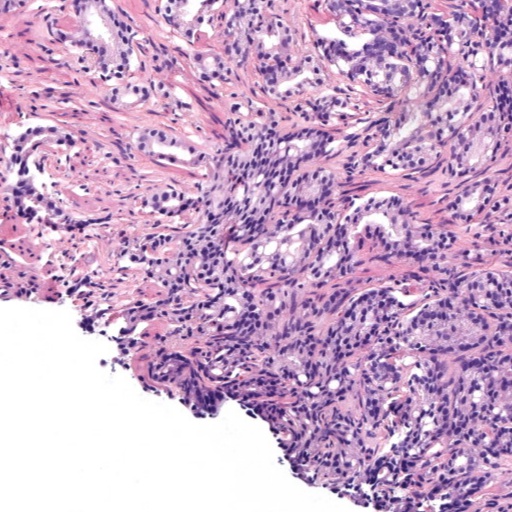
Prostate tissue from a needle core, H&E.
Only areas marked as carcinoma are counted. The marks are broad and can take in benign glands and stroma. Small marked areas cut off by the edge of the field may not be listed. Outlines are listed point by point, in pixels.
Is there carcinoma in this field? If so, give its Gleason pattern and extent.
Yes: adenocarcinoma, Gleason pattern 4.
Pattern 4 in about 50% of the tissue.
No cribriform glands.
Pattern 4:
(300, 0) (256, 31) (264, 87) (228, 110) (197, 234) (229, 248) (263, 339) (309, 328) (325, 376) (422, 353) (455, 451) (511, 458) (511, 0)